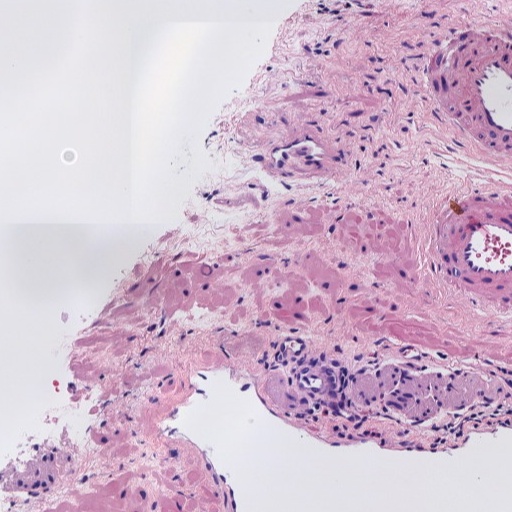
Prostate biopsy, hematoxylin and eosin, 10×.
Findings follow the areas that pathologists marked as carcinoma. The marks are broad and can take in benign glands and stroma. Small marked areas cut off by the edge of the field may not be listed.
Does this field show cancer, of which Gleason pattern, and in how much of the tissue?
Benign prostatic tissue; no carcinoma.